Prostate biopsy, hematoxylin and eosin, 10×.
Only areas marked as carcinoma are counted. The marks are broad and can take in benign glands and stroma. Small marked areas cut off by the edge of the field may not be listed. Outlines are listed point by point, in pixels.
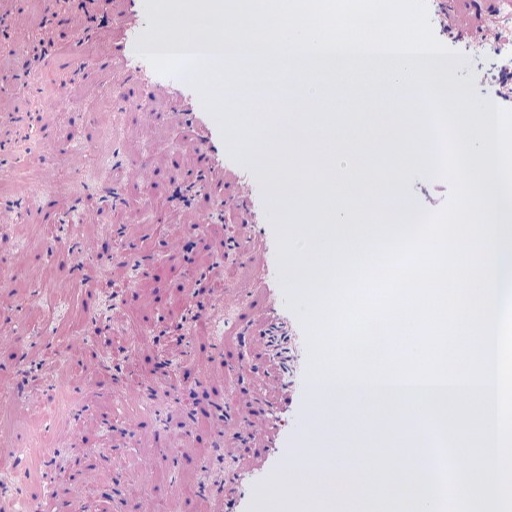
Benign prostatic tissue; no carcinoma.